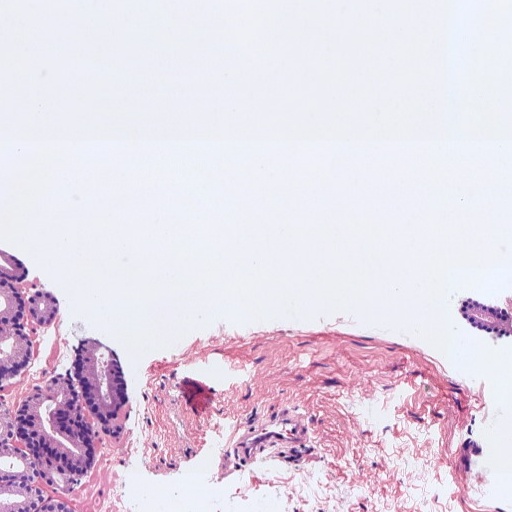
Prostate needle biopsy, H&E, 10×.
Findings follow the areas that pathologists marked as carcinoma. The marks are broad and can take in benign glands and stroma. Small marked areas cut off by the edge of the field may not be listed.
Adenocarcinoma, Gleason pattern 3 in about 35% of the tissue.